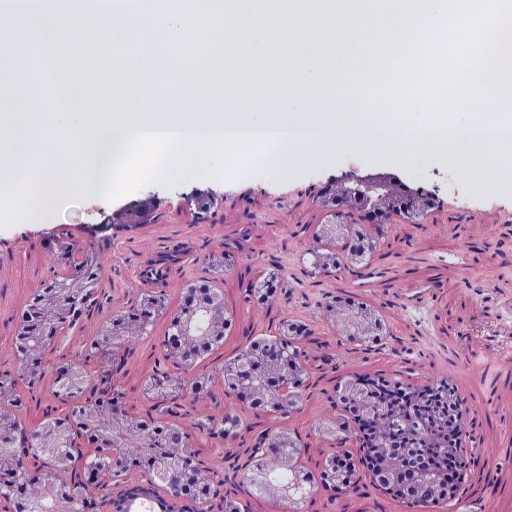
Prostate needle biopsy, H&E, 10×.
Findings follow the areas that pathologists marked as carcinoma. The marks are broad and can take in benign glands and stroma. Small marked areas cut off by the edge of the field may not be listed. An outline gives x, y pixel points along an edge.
Diagnosis: adenocarcinoma of the prostate
Gleason pattern 4: about 75% of the tissue
Pattern 4:
412,193 319,185 308,200 334,220 300,229 296,264 270,261 242,299 264,236 234,223 193,275 186,242 145,254 103,317 119,265 169,225 175,195 42,231 37,246 67,266 37,274 11,310 0,257 0,511 106,511 117,481 196,511 497,511 463,503 475,422 461,392 414,377 435,354 431,291 405,284 375,309 346,283 374,270 382,224 410,210